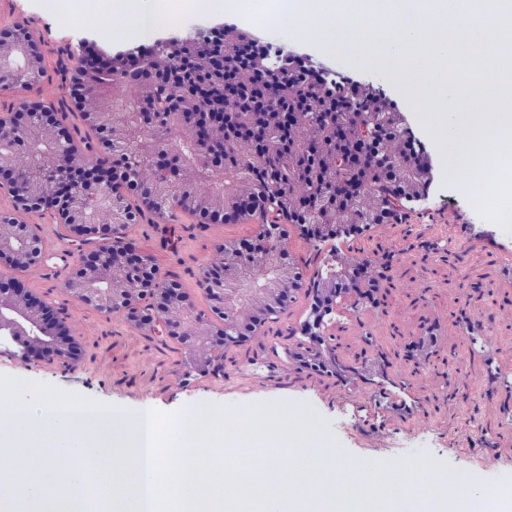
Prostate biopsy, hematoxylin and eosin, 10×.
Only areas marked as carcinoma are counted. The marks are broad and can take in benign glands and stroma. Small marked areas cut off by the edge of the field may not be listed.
Prostatic adenocarcinoma, Gleason pattern 4 in about 65% of the tissue.
Cribriform glands are present.